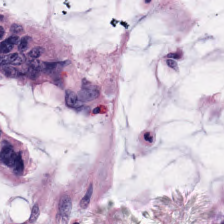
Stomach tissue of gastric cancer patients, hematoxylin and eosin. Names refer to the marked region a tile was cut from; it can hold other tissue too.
Mucus.
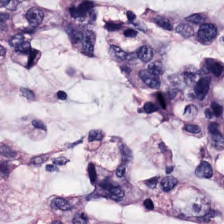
Tumor epithelium.
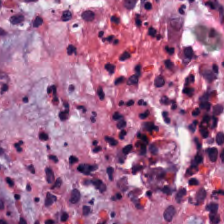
Debris.
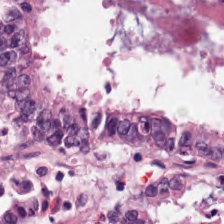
Tumor epithelium.